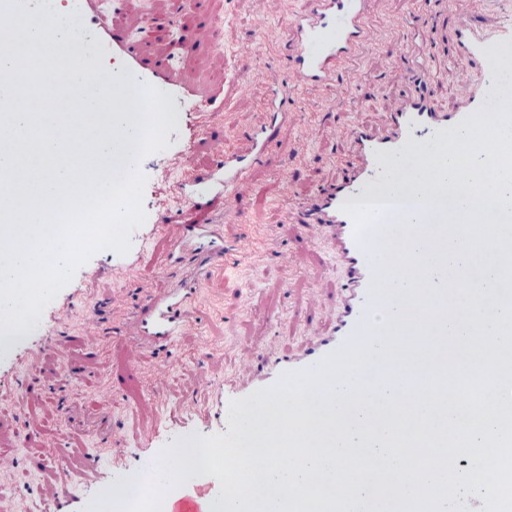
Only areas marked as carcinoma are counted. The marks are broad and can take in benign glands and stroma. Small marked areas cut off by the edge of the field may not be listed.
Prostate biopsy, hematoxylin and eosin, 10×.
Benign prostatic tissue; no carcinoma.